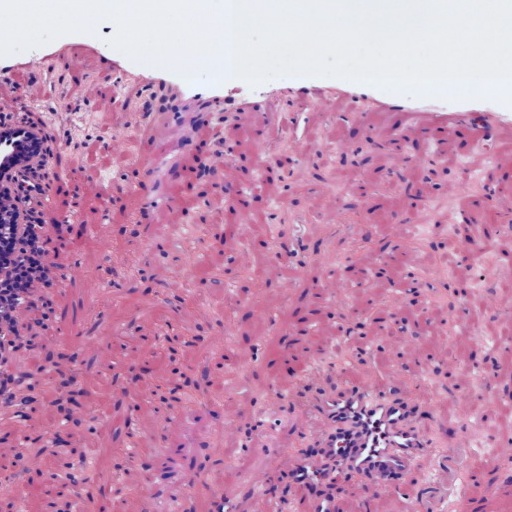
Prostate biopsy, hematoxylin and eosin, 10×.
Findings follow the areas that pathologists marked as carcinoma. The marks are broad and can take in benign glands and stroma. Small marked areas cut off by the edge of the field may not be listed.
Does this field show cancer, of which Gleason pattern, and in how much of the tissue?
No carcinoma. Benign prostate.